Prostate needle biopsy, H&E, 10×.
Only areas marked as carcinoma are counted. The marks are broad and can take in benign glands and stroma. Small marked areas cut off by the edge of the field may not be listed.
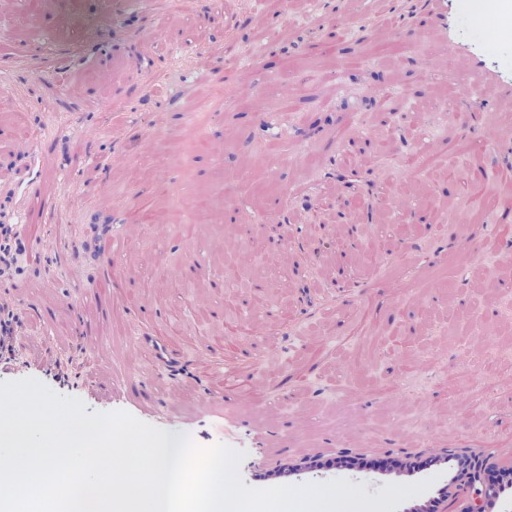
Benign prostatic tissue; no carcinoma.